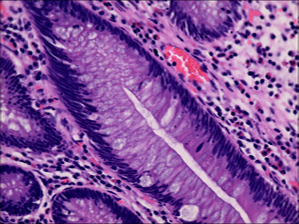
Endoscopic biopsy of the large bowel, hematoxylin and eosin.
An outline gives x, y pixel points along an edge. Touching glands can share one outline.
Epithelium:
(0, 56) (0, 140) (7, 145) (42, 151) (64, 143) (52, 115) (40, 114) (31, 106) (20, 84) (21, 76) (8, 59)
(0, 166) (0, 210) (21, 215) (36, 208) (38, 205) (35, 201) (42, 193) (33, 175) (15, 166)
(22, 0) (61, 101) (120, 177) (170, 203) (182, 223) (298, 223) (298, 211) (124, 29) (78, 0)
(52, 207) (55, 223) (142, 223) (106, 194) (88, 188) (64, 189)
(167, 12) (174, 13) (178, 26) (188, 34) (211, 41) (240, 18) (240, 0) (170, 0)
Diagnosis: low-grade dysplasia (intraepithelial neoplasia).